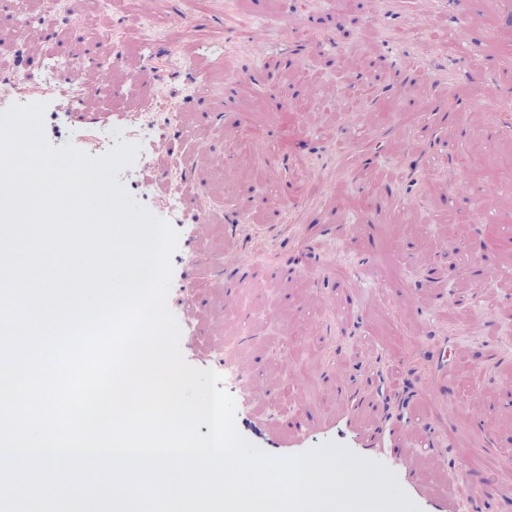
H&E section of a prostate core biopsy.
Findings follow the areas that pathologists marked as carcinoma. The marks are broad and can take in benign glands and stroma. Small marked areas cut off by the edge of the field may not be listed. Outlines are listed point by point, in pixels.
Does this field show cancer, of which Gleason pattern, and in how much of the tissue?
Benign prostatic tissue; no carcinoma.